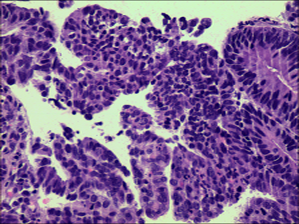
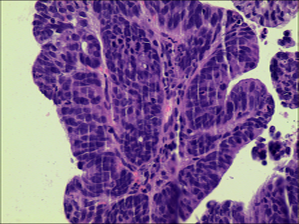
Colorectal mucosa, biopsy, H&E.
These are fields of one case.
Impression: colorectal adenocarcinoma.